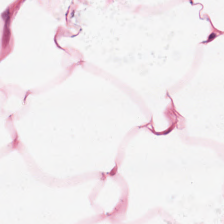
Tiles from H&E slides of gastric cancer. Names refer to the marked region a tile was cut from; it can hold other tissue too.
Tissue class: adipose tissue.
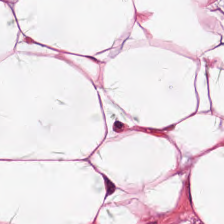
Tissue class: adipose tissue.